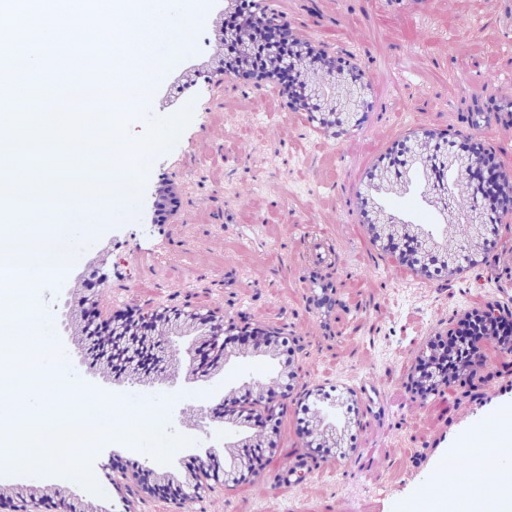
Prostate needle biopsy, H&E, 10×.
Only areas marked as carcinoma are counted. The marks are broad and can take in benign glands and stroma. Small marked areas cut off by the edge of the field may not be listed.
No carcinoma. Benign prostate.